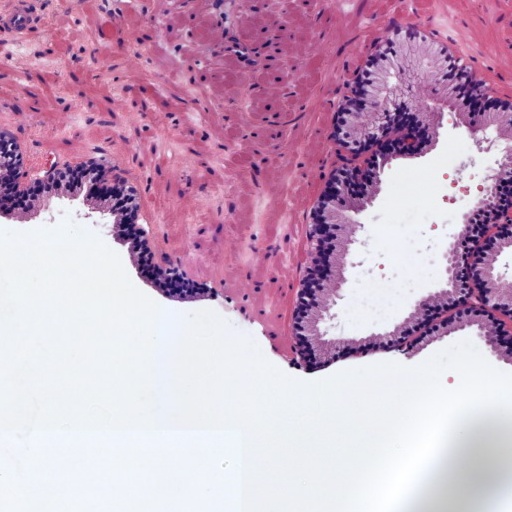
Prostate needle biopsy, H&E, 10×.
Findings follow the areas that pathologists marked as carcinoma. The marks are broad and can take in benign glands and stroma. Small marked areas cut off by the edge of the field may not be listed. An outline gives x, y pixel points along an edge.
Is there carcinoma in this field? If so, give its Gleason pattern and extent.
No carcinoma. Benign prostate.